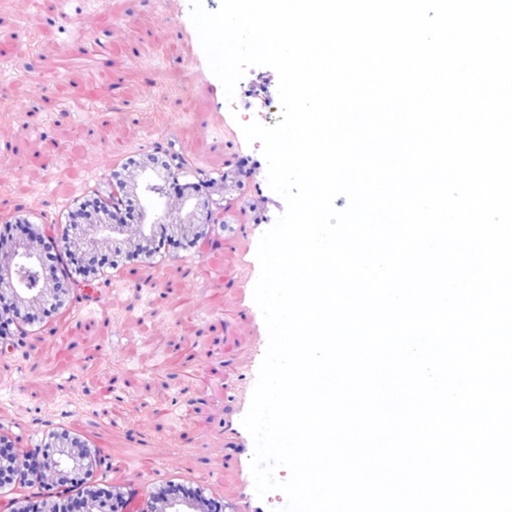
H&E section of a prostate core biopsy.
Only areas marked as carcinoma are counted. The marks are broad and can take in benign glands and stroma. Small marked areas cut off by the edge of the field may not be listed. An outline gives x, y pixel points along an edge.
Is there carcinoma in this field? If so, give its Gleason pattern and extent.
Yes: adenocarcinoma, Gleason pattern 3.
Pattern 3 in about 40% of the tissue.
Pattern 3:
182,120 142,123 28,200 0,197 0,511 254,511 236,481 203,465 113,484 118,457 103,430 16,423 4,408 13,355 100,288 241,246 241,214 260,189 247,191 241,168